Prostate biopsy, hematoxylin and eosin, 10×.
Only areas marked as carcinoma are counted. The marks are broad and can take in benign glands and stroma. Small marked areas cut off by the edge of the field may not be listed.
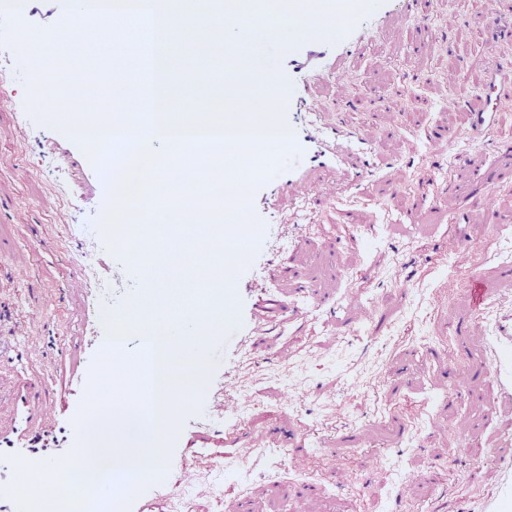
No carcinoma. Benign prostate.